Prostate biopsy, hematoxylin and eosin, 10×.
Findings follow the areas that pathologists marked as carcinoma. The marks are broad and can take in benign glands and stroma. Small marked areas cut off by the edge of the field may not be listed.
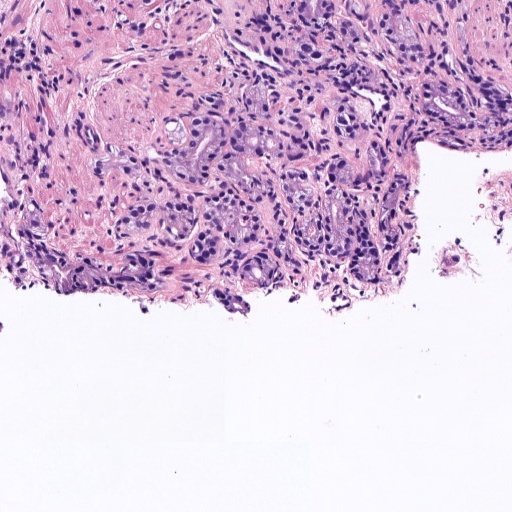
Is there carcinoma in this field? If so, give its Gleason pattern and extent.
Yes: prostatic adenocarcinoma, Gleason pattern 4.
Pattern 4 in about 30% of the tissue.
No cribriform glands.